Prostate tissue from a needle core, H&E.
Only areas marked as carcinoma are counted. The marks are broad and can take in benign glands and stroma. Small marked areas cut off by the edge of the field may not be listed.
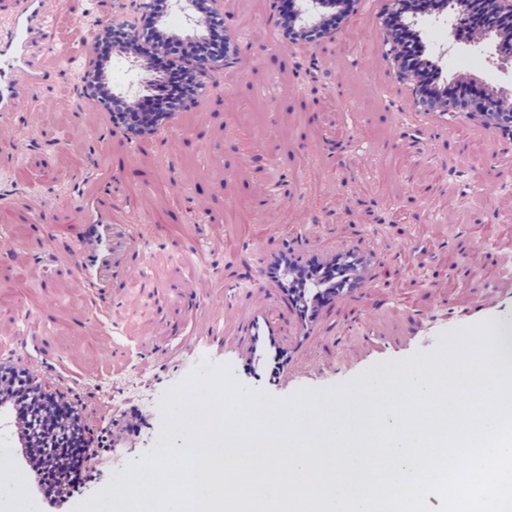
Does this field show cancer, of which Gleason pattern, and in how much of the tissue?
Benign prostatic tissue; no carcinoma.